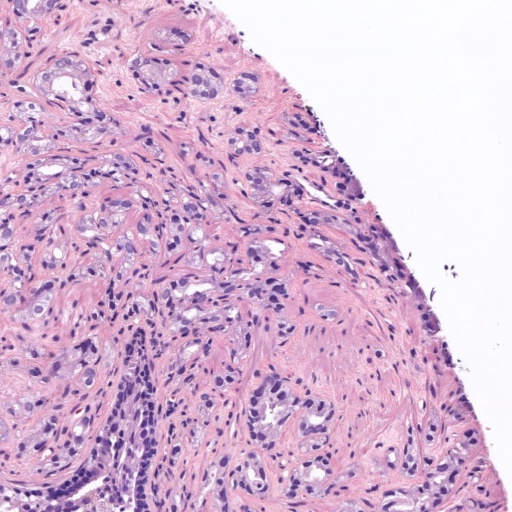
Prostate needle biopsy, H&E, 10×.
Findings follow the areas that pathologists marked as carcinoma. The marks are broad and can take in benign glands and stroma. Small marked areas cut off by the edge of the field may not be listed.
Diagnosis: prostatic adenocarcinoma
Gleason pattern 4: about 70% of the tissue
Cribriform pattern: absent.